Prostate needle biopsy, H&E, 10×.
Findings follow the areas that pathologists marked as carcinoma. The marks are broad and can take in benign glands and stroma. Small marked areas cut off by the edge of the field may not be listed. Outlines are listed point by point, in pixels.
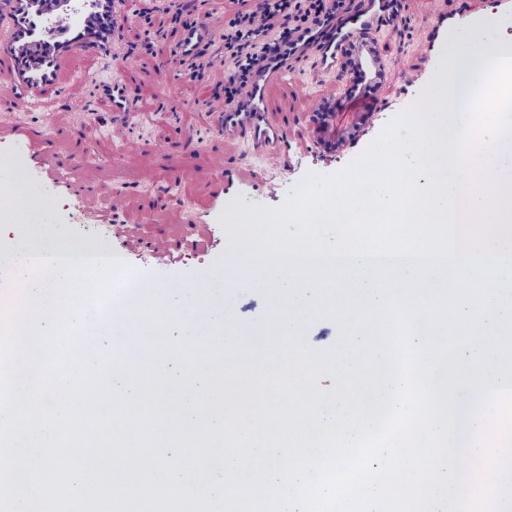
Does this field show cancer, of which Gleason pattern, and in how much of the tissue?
Benign prostatic tissue; no carcinoma.